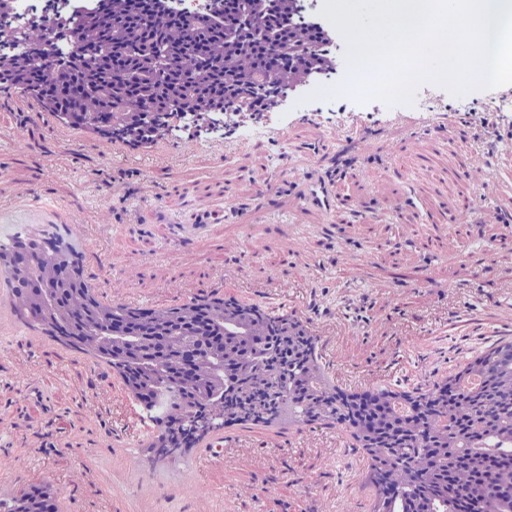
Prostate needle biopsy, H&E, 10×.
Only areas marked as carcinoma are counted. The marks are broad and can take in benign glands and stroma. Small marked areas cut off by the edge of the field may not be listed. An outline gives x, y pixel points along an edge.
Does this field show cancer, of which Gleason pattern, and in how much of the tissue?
Yes: adenocarcinoma, Gleason pattern 4.
Pattern 4 in about 50% of the tissue.
There is a cribriform component.
Pattern 4:
72,511 70,498 59,491 59,478 53,473 32,476 13,490 0,511
0,225 0,321 13,344 94,380 180,511 214,511 171,483 170,465 212,438 303,433 359,467 361,511 511,511 511,331 441,375 362,382 337,367 339,322 319,303 232,285 114,303 97,282 95,194 60,193
0,0 0,96 26,93 71,128 134,151 184,125 267,124 337,66 329,37 301,20 295,0 104,0 76,13 62,0